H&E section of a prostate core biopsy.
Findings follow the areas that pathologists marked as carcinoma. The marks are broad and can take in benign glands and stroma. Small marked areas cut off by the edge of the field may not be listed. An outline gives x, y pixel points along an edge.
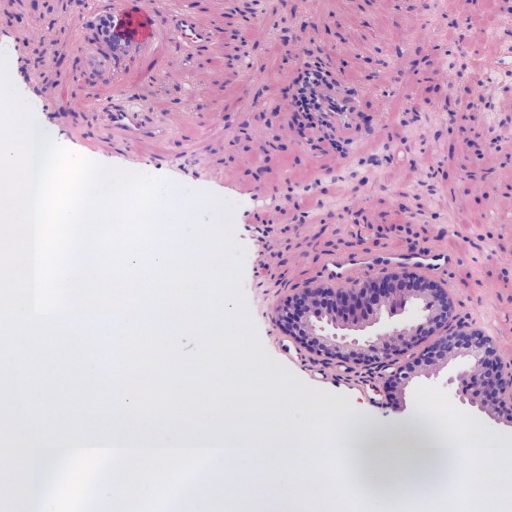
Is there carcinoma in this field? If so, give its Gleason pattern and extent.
No carcinoma. Benign prostate.